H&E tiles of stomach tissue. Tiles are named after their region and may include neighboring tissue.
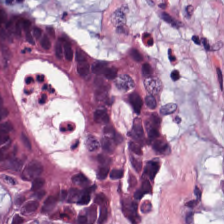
Tissue type: tumor epithelium.
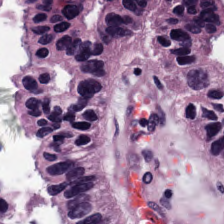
Tissue type: tumor epithelium.